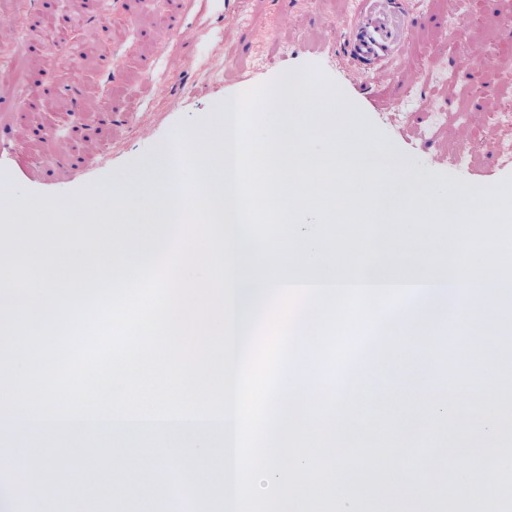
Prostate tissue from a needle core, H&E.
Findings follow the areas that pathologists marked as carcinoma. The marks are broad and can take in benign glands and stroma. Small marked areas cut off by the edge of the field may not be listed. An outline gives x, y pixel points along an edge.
Benign prostatic tissue; no carcinoma.